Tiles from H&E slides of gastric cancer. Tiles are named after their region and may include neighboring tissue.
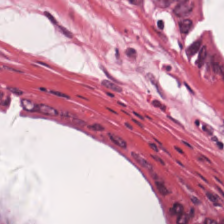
Region of smooth muscle.
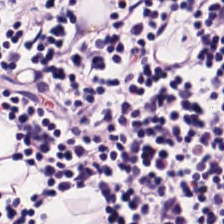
Region of lymphocyte aggregate.
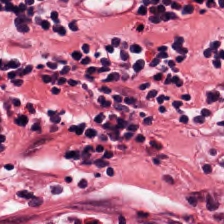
Region of lymphocyte aggregate.
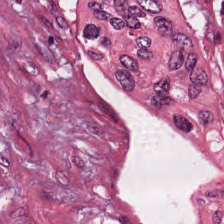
Region of tumor epithelium.
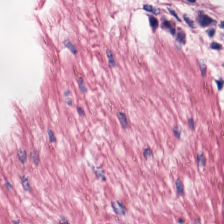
Region of smooth muscle.
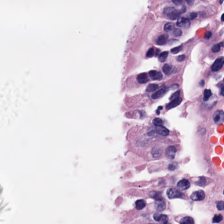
Region of normal gastric mucosa.